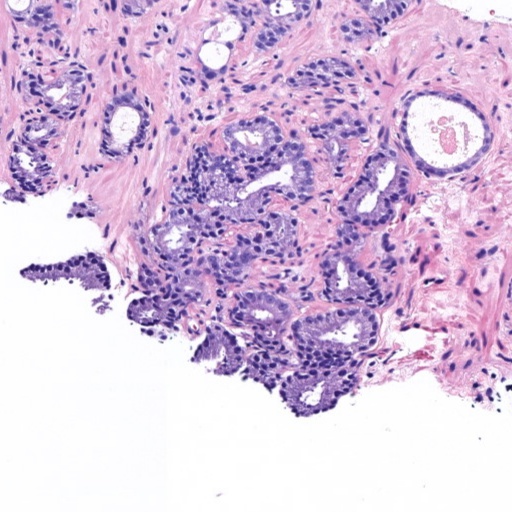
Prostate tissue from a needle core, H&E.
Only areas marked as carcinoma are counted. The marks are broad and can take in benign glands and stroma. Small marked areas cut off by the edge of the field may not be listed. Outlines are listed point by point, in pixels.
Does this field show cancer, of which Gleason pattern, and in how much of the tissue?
Yes: adenocarcinoma of the prostate, Gleason pattern 3.
Pattern 3 in about 75% of the tissue.
Pattern 3:
0,0 0,195 69,190 123,317 233,338 296,420 361,390 392,295 365,248 500,139 450,80 367,92 422,0